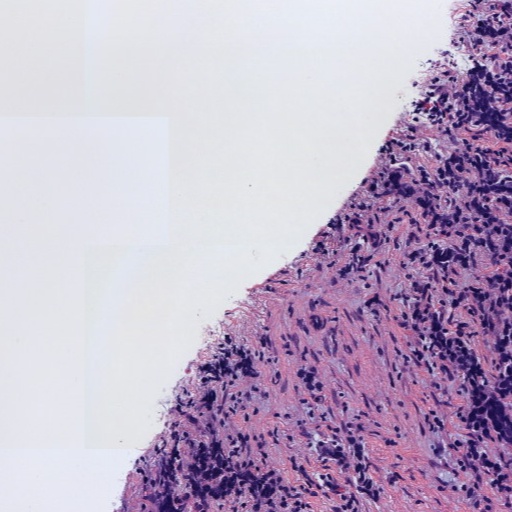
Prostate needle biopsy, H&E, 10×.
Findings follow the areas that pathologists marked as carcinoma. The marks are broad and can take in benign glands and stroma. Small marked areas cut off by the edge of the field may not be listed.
Adenocarcinoma, Gleason pattern 5 in nearly all of the tissue.